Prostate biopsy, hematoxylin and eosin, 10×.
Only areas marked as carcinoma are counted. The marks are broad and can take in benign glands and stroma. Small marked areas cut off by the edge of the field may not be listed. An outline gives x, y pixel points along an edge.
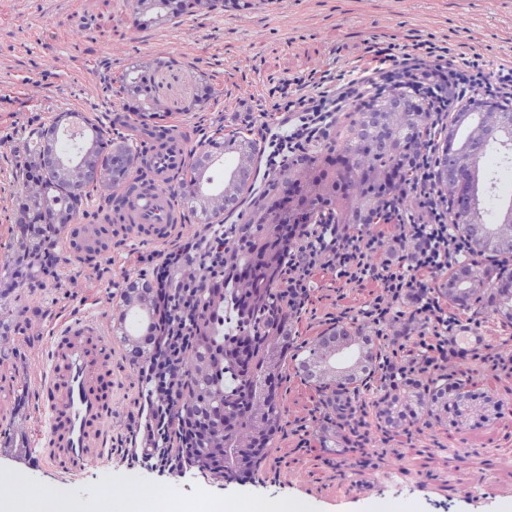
Diagnosis: adenocarcinoma
Gleason pattern 4: about 70% of the tissue
No cribriform glands.
Pattern 4:
(125, 3) (98, 98) (38, 113) (0, 170) (2, 297) (99, 270) (149, 324) (151, 430) (197, 477) (288, 455) (359, 469) (414, 433) (511, 425) (511, 193) (494, 215) (501, 181) (481, 174) (511, 152) (510, 78) (411, 31) (354, 38) (357, 0) (326, 0) (338, 52) (221, 91) (206, 55) (149, 39) (227, 0)